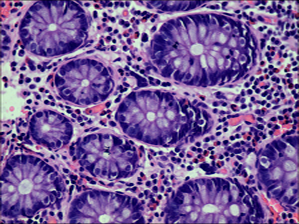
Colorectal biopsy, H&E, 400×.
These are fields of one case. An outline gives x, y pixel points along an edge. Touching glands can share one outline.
Crypts in the picture above:
51,166 31,155 8,158 0,174 0,213 7,217 18,214 30,217 58,197 64,185
37,0 20,25 19,35 24,46 44,56 74,51 87,36 82,8 72,0
31,118 30,134 41,145 53,148 68,142 71,136 71,123 62,115 50,110 42,110
55,74 55,84 59,94 78,104 105,99 113,86 107,70 96,60 70,61 61,66
69,209 70,223 144,223 140,201 113,192 86,190 76,196
76,141 76,157 94,176 109,180 127,177 138,166 135,148 122,138 112,134 90,134
115,113 115,119 129,135 144,142 173,147 192,142 207,132 213,123 209,114 192,106 187,99 159,91 132,92
148,0 155,8 170,11 188,10 199,5 199,0
256,39 237,19 212,13 182,16 155,31 152,59 163,76 192,85 220,85 255,64
164,207 164,223 261,223 263,217 252,190 234,178 187,180
277,137 260,154 257,176 263,189 279,200 298,206 298,136
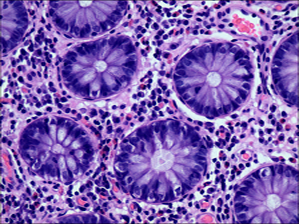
Crypts in the picture above:
22,0 0,0 0,54 19,43 28,25
32,120 19,140 19,152 30,169 46,179 75,180 92,159 91,142 85,130 74,120 58,116
49,13 57,29 73,37 85,37 94,31 106,31 116,25 123,15 127,2 50,0
128,36 113,33 72,47 63,56 62,82 73,93 89,98 109,96 126,87 136,69 136,51
190,125 166,119 142,125 126,136 114,158 114,175 122,190 145,202 164,202 192,188 206,163 206,148
231,43 206,43 178,62 173,78 186,105 195,113 224,114 246,98 254,69 247,55
298,170 281,164 262,167 247,176 234,196 239,223 298,223
280,45 274,55 271,72 277,92 298,106 298,31
Findings: bland colorectal crypts without dysplasia.